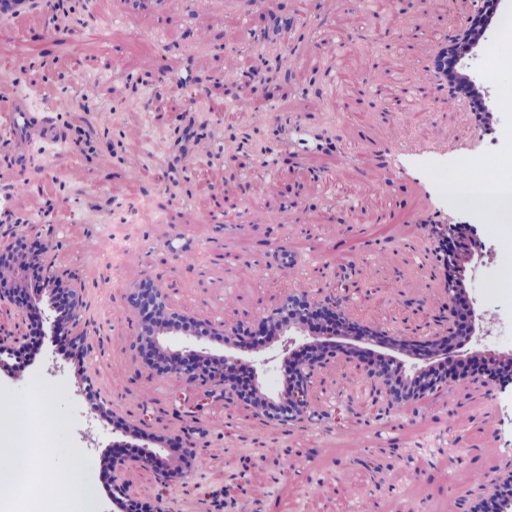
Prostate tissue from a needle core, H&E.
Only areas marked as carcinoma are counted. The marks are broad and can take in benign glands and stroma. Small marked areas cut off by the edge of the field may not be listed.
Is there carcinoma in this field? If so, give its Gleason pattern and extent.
Benign prostatic tissue; no carcinoma.